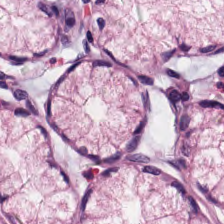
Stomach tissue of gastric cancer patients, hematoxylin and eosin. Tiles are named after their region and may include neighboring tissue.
Tissue type: normal gastric mucosa.
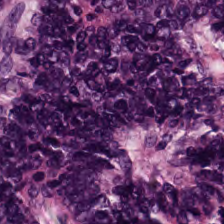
Tissue type: tumor epithelium.
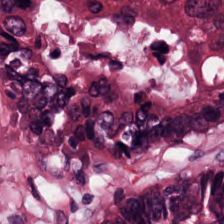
Tissue type: tumor epithelium.
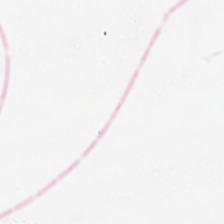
Tissue type: adipose tissue.
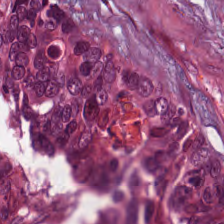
Tissue type: tumor epithelium.
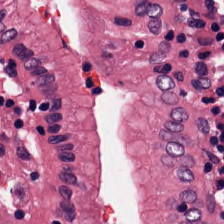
Tissue type: normal gastric mucosa.